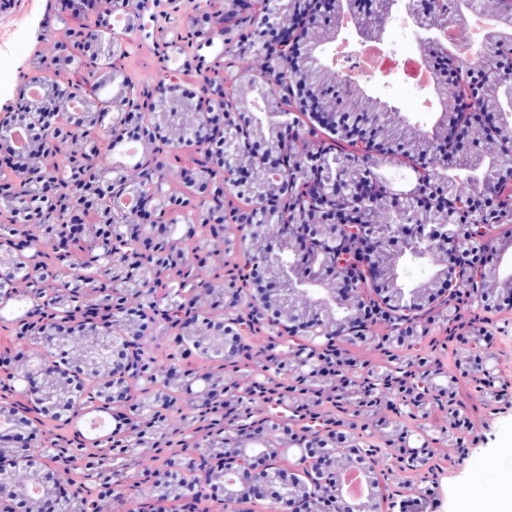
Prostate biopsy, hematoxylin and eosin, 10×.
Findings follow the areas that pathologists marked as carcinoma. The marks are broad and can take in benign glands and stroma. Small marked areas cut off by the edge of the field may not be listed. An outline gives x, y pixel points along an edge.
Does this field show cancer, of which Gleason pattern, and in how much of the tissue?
Yes: adenocarcinoma of the prostate, Gleason pattern 4.
Pattern 4 in nearly all of the tissue.
Cribriform pattern: absent.
Pattern 4:
56,0 0,130 0,511 389,511 511,345 511,0